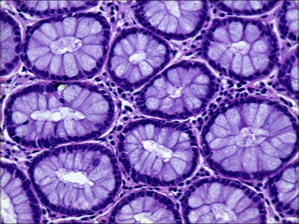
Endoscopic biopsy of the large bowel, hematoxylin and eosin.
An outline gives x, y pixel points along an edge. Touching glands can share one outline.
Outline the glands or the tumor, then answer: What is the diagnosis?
Crypts:
(0, 10) (0, 75) (10, 72) (19, 60) (40, 77) (89, 76) (99, 70) (108, 48) (105, 18) (88, 10) (97, 0) (13, 0) (24, 12) (41, 18) (27, 27) (24, 39) (17, 23)
(0, 161) (0, 223) (39, 223) (36, 200) (21, 170) (13, 163)
(4, 110) (10, 137) (39, 147) (99, 137) (112, 123) (114, 104) (88, 81) (42, 81) (10, 96)
(105, 146) (83, 143) (59, 147) (31, 159) (29, 173) (47, 208) (66, 214) (92, 214) (114, 198) (120, 175) (116, 159)
(137, 0) (141, 27) (125, 28) (115, 39) (108, 60) (112, 79) (124, 89) (140, 88) (143, 112) (177, 118) (201, 113) (217, 90) (216, 77) (198, 61) (173, 62) (166, 41) (195, 35) (208, 0)
(109, 223) (181, 223) (179, 211) (169, 198) (147, 190) (135, 190) (122, 198)
(118, 136) (119, 151) (131, 177) (155, 186) (184, 181) (192, 175) (199, 159) (191, 128) (185, 124) (139, 118) (126, 125)
(181, 198) (186, 223) (266, 223) (259, 196) (227, 179) (202, 178)
(216, 18) (198, 48) (207, 60) (242, 84) (266, 76) (277, 61) (277, 47) (267, 27) (250, 18)
(231, 98) (203, 123) (204, 157) (220, 173) (265, 178) (280, 215) (298, 217) (298, 162) (290, 162) (298, 152) (298, 119) (271, 100)
(215, 0) (217, 7) (221, 10) (224, 11) (240, 11) (250, 14) (259, 14) (268, 11) (272, 8) (272, 6) (277, 1) (277, 0)
(286, 0) (279, 28) (283, 38) (296, 39) (298, 35) (298, 0)
(298, 46) (284, 65) (279, 79) (279, 86) (284, 88) (292, 99) (298, 99)
Normal colorectal mucosa.